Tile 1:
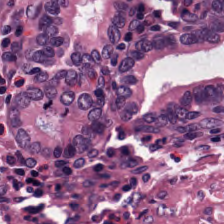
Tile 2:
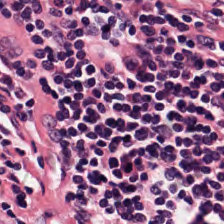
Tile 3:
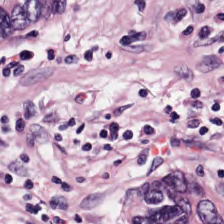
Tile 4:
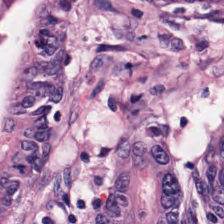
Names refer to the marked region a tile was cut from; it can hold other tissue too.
Tiles from H&E slides of gastric cancer.
Tile 1: tumor epithelium.
Tile 2: lymphocyte aggregate.
Tile 3: stroma.
Tile 4: tumor epithelium.